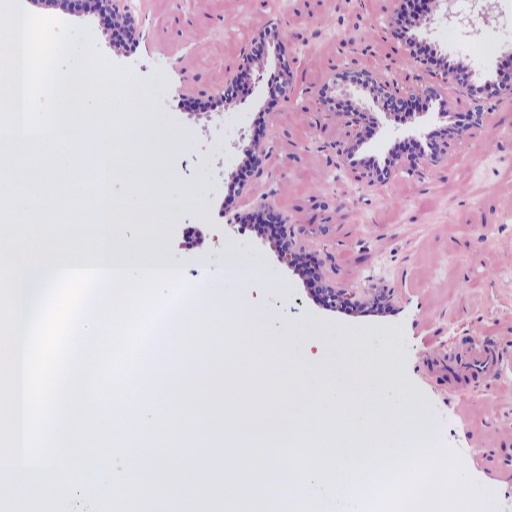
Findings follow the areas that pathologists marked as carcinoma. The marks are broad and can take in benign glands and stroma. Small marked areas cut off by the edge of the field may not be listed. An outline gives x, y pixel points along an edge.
Prostate tissue from a needle core, H&E.
Benign prostatic tissue; no carcinoma.